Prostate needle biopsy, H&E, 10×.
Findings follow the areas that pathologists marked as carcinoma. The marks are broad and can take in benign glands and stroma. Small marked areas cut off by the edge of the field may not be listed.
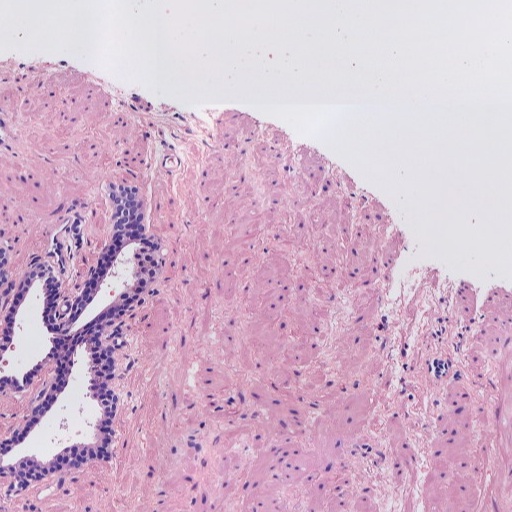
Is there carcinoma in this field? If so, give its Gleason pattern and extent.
Benign prostatic tissue; no carcinoma.